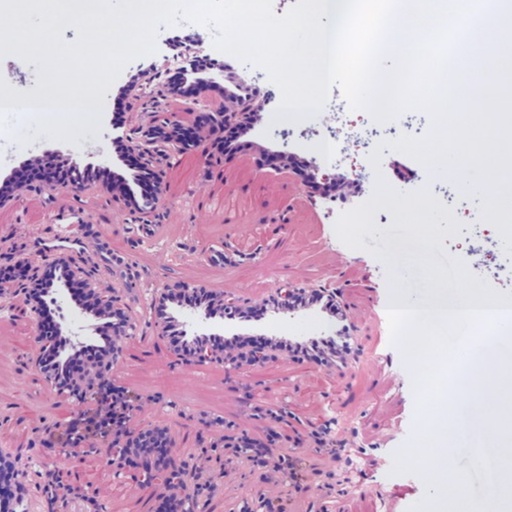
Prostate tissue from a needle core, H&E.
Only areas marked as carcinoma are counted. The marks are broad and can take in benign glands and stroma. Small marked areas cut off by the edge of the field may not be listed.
Benign prostatic tissue; no carcinoma.